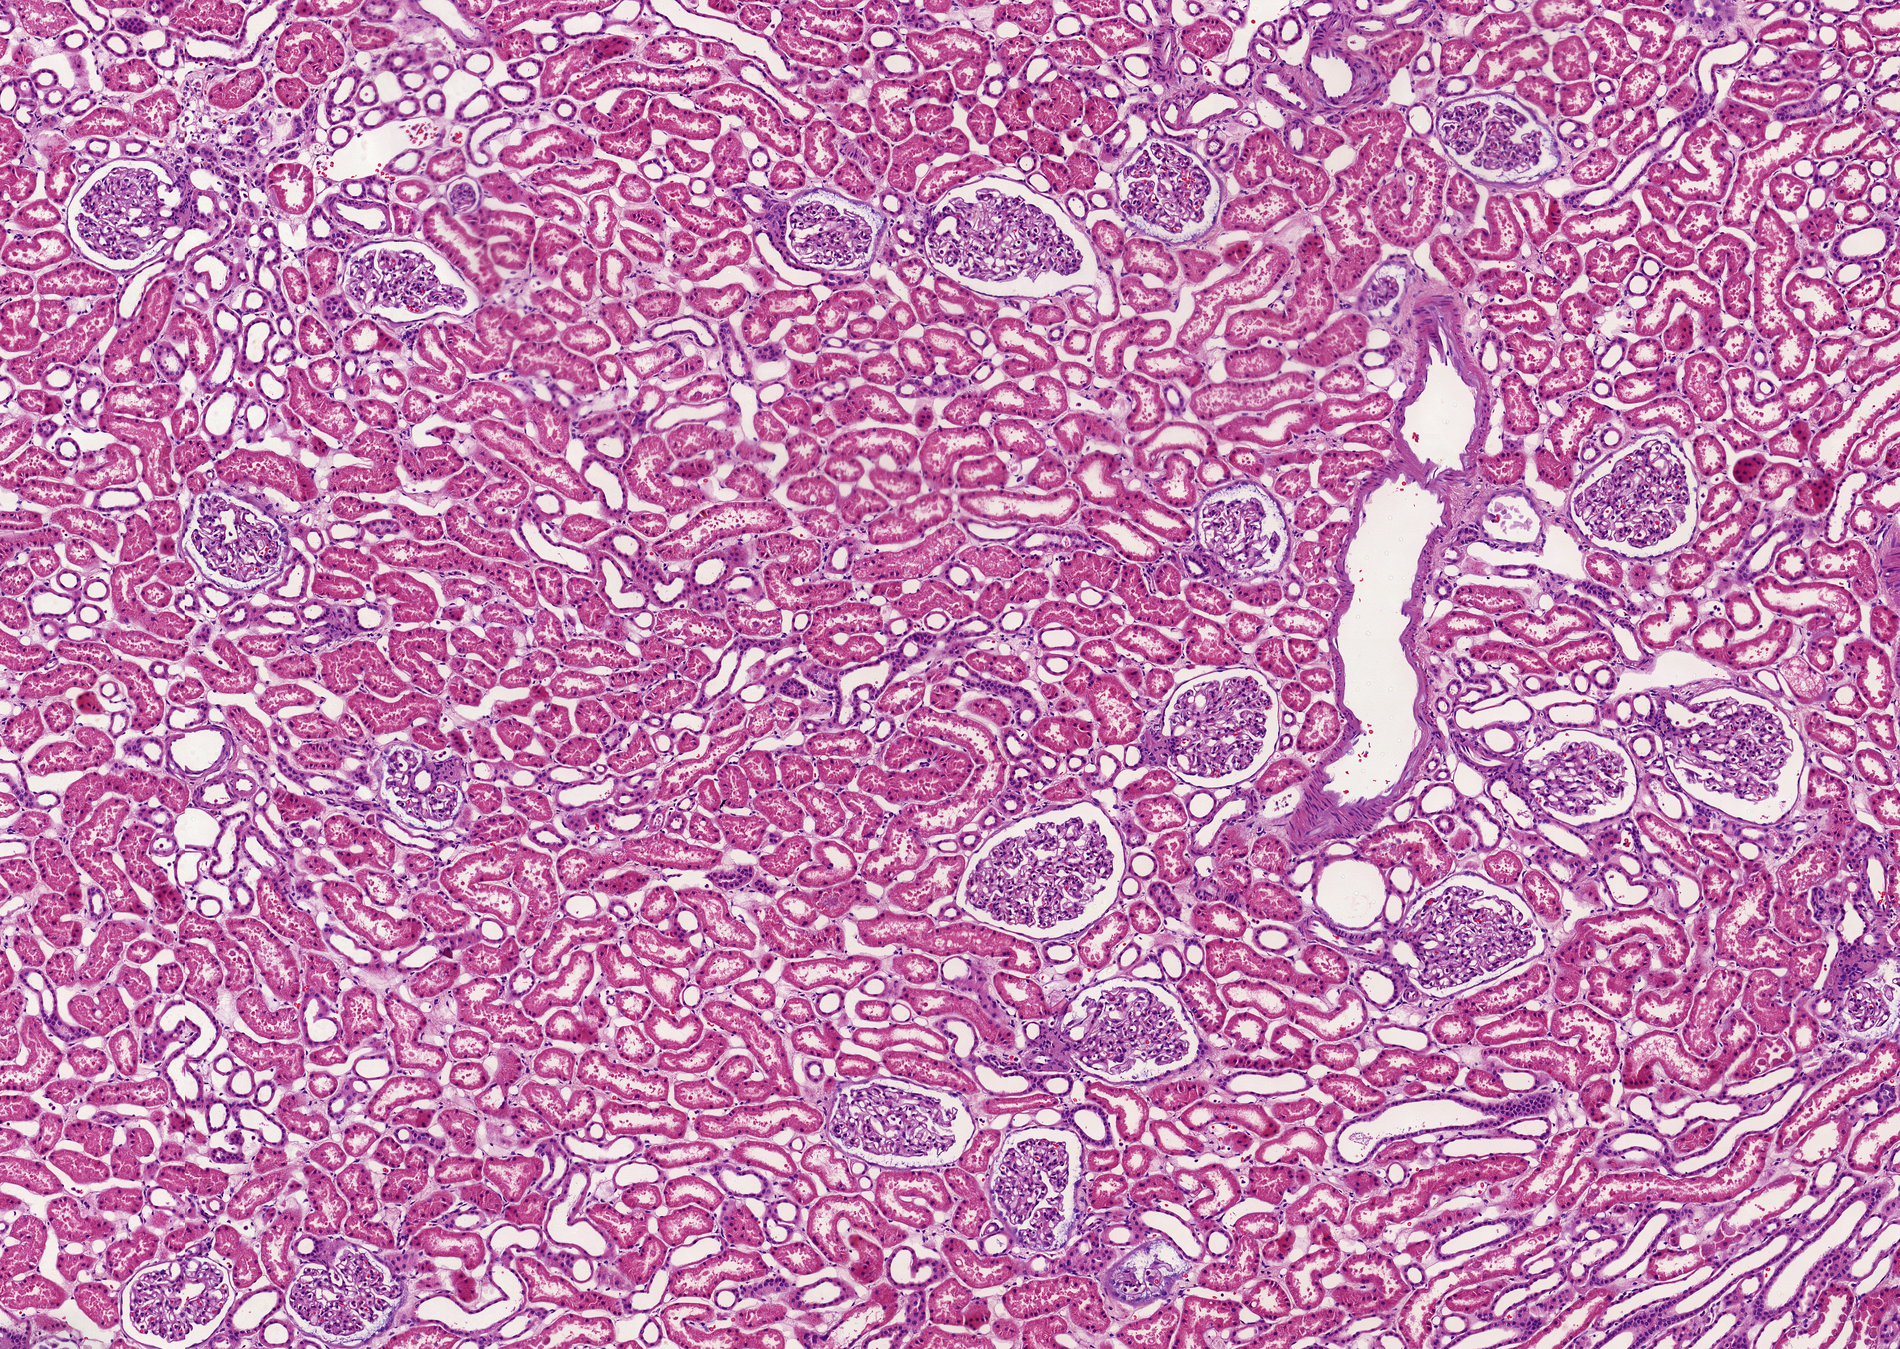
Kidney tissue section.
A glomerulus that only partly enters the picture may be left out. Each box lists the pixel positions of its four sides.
Non-sclerosed glomerulus: left=61, top=155, right=189, bottom=272
Non-sclerosed glomerulus: left=111, top=1249, right=239, bottom=1348 (cut by the edge)
Non-sclerosed glomerulus: left=178, top=484, right=287, bottom=590
Non-sclerosed glomerulus: left=284, top=1239, right=407, bottom=1344
Non-sclerosed glomerulus: left=336, top=237, right=475, bottom=327
Non-sclerosed glomerulus: left=377, top=742, right=464, bottom=831
Non-sclerosed glomerulus: left=770, top=191, right=881, bottom=274
Non-sclerosed glomerulus: left=818, top=1073, right=968, bottom=1170
Non-sclerosed glomerulus: left=919, top=175, right=1104, bottom=303
Non-sclerosed glomerulus: left=950, top=801, right=1126, bottom=947
Non-sclerosed glomerulus: left=979, top=1124, right=1084, bottom=1252
Non-sclerosed glomerulus: left=1057, top=974, right=1201, bottom=1090
Non-sclerosed glomerulus: left=1113, top=135, right=1224, bottom=244
Non-sclerosed glomerulus: left=1149, top=663, right=1284, bottom=795
Non-sclerosed glomerulus: left=1191, top=478, right=1291, bottom=582
Non-sclerosed glomerulus: left=1387, top=870, right=1545, bottom=1001
Non-sclerosed glomerulus: left=1436, top=92, right=1561, bottom=194
Non-sclerosed glomerulus: left=1519, top=727, right=1640, bottom=827
Non-sclerosed glomerulus: left=1556, top=430, right=1703, bottom=564
Non-sclerosed glomerulus: left=1650, top=684, right=1807, bottom=829
20 glomeruli, none sclerotic.